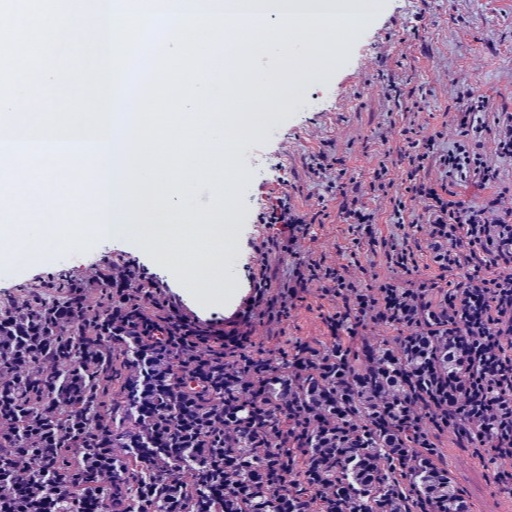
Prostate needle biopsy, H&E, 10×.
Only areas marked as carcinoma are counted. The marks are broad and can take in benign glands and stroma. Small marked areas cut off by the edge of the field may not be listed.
Prostatic adenocarcinoma, Gleason pattern 5 in about 85% of the tissue.